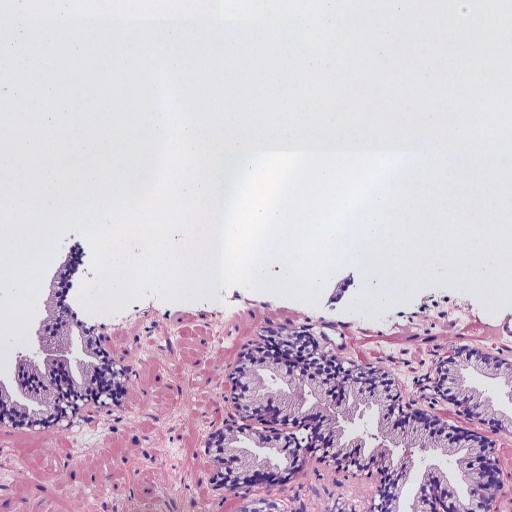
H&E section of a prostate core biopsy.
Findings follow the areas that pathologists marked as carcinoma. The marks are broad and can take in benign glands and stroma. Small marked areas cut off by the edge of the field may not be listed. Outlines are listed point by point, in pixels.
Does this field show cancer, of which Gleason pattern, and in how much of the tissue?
Benign prostatic tissue; no carcinoma.